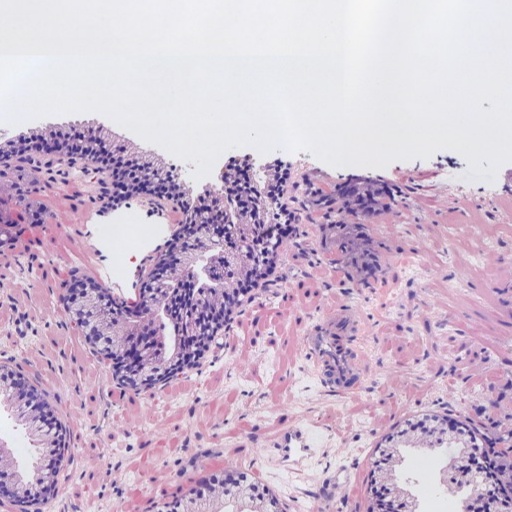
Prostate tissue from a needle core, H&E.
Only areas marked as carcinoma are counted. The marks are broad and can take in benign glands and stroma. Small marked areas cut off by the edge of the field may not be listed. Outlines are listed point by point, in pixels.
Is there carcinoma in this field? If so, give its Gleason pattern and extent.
Yes: adenocarcinoma of the prostate, Gleason pattern 4.
Pattern 4 in under 5% of the tissue.
Cribriform pattern: absent.
Pattern 4:
353,172 343,177 332,190 326,193 317,190 310,197 313,205 342,206 344,213 325,222 318,231 321,249 325,257 345,274 349,288 373,293 381,283 385,267 377,243 364,228 362,220 364,217 391,214 399,191 375,176
511,371 498,378 483,403 470,412 470,423 478,423 493,436 496,452 511,452